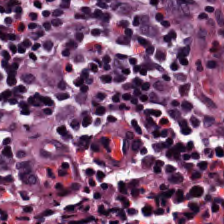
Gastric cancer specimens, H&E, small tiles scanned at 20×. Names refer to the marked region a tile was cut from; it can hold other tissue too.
Tissue class: lymphocyte aggregate.
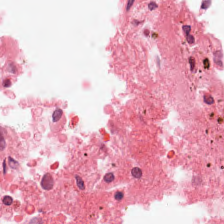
Tissue class: debris.
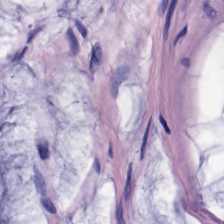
Tissue class: mucin.
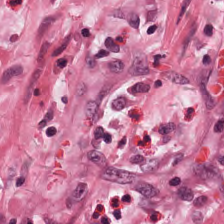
Tissue class: stroma.
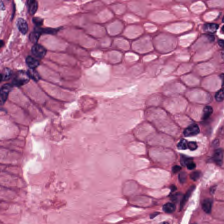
Tissue class: normal gastric mucosa.
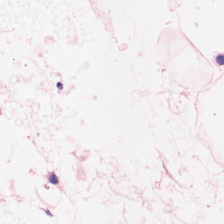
Tissue class: mucin.
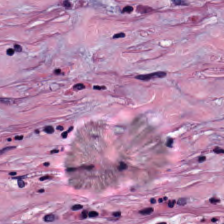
Tissue class: stroma.
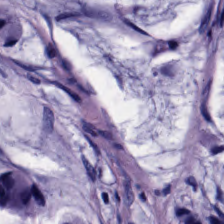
Tissue class: mucin.